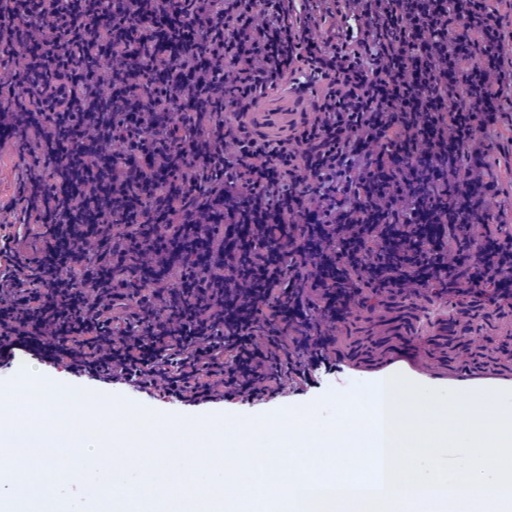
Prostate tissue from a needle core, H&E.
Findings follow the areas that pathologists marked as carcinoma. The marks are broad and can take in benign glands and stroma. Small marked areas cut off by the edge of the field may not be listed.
Adenocarcinoma of the prostate, Gleason pattern 5 in nearly all of the tissue.